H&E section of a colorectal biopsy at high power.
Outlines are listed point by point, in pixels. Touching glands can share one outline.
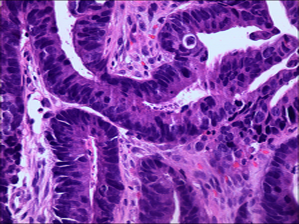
Tumor epithelium:
0,0 0,223 11,223 6,190 17,181 21,167 23,29 48,91 89,106 151,142 187,143 227,124 255,129 261,142 298,117 298,38 283,35 257,50 230,52 207,67 206,49 196,36 238,25 259,28 251,39 278,30 265,0 205,0 168,15 158,41 176,55 153,69 147,80 106,72 106,36 101,27 112,12 113,0 102,4 69,0 68,9 76,19 74,48 92,74 89,79 72,67 60,46 52,0
65,109 44,131 60,160 52,169 55,213 63,223 110,223 123,188 116,128 92,113
136,162 142,183 138,201 141,223 169,223 174,192 180,200 179,223 209,223 203,205 181,169 158,154
298,135 273,151 266,168 260,211 263,223 298,223 298,205 292,194 290,172 298,161
281,0 290,22 298,29 298,0
Impression: adenocarcinoma.